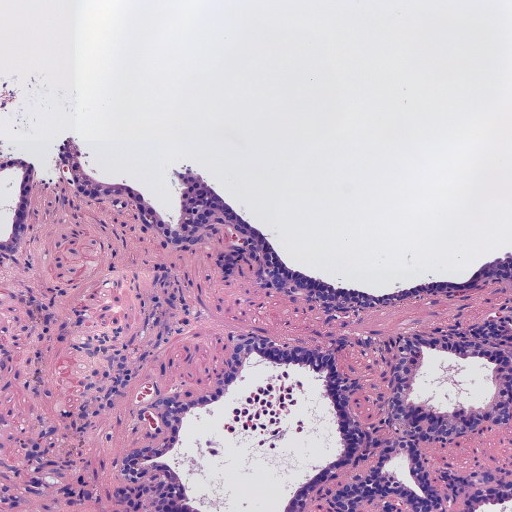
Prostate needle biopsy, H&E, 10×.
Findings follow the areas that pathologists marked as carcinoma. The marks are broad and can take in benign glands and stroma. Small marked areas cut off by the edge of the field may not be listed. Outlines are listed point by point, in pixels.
Benign prostatic tissue; no carcinoma.